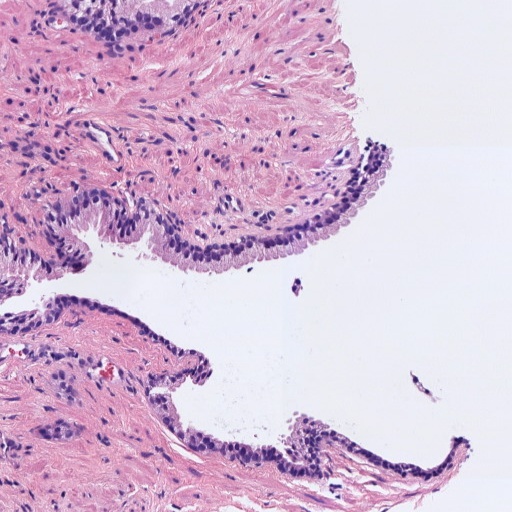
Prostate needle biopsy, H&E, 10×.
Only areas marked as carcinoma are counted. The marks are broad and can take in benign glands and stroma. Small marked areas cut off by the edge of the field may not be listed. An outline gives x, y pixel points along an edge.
Benign prostatic tissue; no carcinoma.